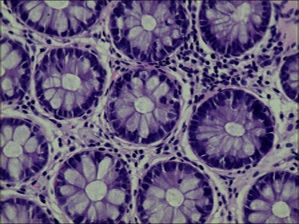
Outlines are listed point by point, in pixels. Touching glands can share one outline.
H&E section of a colorectal biopsy at high power.
The tissue shows benign colorectal glands without dysplasia.
Crypts:
0,34 0,103 22,98 29,84 29,59 19,42
0,119 0,178 16,181 33,175 46,162 44,137 27,121
0,201 0,223 53,223 45,208 20,198
4,0 19,20 37,30 44,30 55,35 73,35 87,30 97,18 100,7 106,2 106,0
92,54 76,48 61,48 41,59 35,85 49,114 56,118 77,116 96,104 105,71
76,154 62,165 54,181 59,207 74,223 117,223 127,212 130,183 123,165 99,150
160,69 138,69 125,74 111,87 107,116 117,136 149,143 164,137 175,123 178,94
110,15 114,43 129,57 139,55 150,62 163,60 185,36 186,12 180,0 119,0
150,166 137,188 141,223 203,223 212,206 207,180 181,162 160,161
219,90 193,115 188,128 191,147 210,166 255,165 271,146 274,118 250,93
203,0 200,27 204,41 226,57 240,55 262,37 270,13 268,0
298,176 276,171 260,177 243,205 244,223 298,223
284,58 280,79 287,95 298,102 298,53